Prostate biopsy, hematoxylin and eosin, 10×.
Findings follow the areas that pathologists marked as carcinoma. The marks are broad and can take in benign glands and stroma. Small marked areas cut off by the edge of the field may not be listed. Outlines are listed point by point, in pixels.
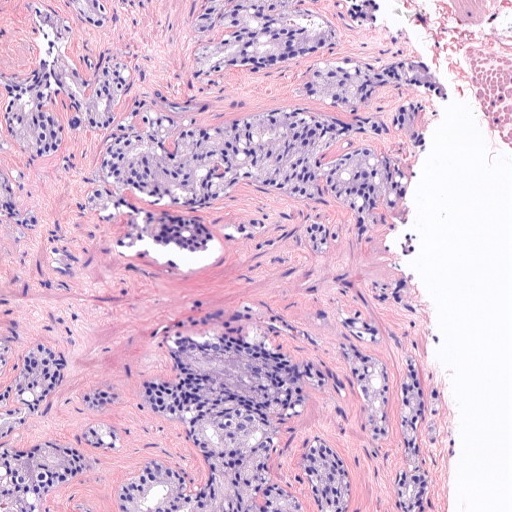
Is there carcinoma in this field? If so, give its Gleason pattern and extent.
Yes: prostatic adenocarcinoma, Gleason pattern 4.
Pattern 4 in about 35% of the tissue.
Cribriform glands are present.
Pattern 4:
(89, 460) (62, 438) (43, 442) (29, 453) (4, 446) (0, 449) (0, 511) (38, 511) (56, 486) (89, 473)
(388, 175) (382, 154) (367, 145) (322, 159) (321, 153) (346, 138) (351, 128) (347, 121) (308, 103) (232, 115) (212, 125) (195, 121) (167, 140) (178, 121) (151, 107) (134, 124) (113, 130) (99, 152) (104, 183) (114, 194) (137, 193) (180, 212) (206, 208) (248, 183) (273, 196) (303, 202) (324, 181) (339, 210) (363, 217) (382, 202)
(419, 368) (368, 318) (343, 316) (338, 321) (337, 361) (324, 357) (324, 370) (312, 359) (295, 361) (247, 340) (174, 337) (167, 353) (178, 374) (170, 382) (144, 376) (135, 404) (159, 426) (181, 429) (190, 451) (209, 465) (207, 476) (192, 486) (163, 461) (144, 461) (111, 484) (113, 508) (301, 511) (303, 503) (289, 488) (272, 483) (268, 437) (303, 411) (301, 383) (325, 390) (327, 377) (340, 401) (341, 418) (330, 439) (314, 435) (303, 446) (302, 473) (314, 496) (312, 511) (429, 511) (423, 464) (427, 413)
(188, 68) (197, 80) (218, 80) (230, 67) (264, 69) (329, 49) (339, 31) (318, 0) (210, 0) (191, 27) (198, 39)